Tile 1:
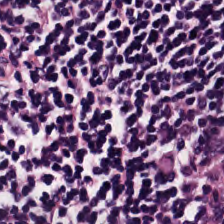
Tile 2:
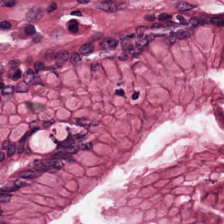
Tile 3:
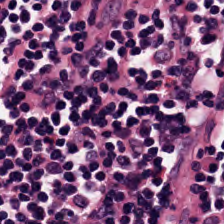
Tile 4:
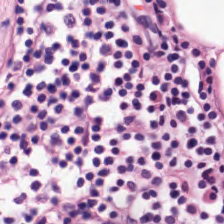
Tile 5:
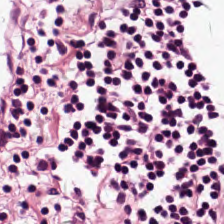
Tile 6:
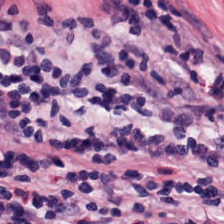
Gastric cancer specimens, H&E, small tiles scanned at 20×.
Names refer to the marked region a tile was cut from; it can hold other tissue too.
Tile 1: lymphocyte aggregate.
Tile 2: normal mucosa.
Tile 3: lymphocyte aggregate.
Tile 4: lymphocyte aggregate.
Tile 5: lymphocyte aggregate.
Tile 6: lymphocyte aggregate.